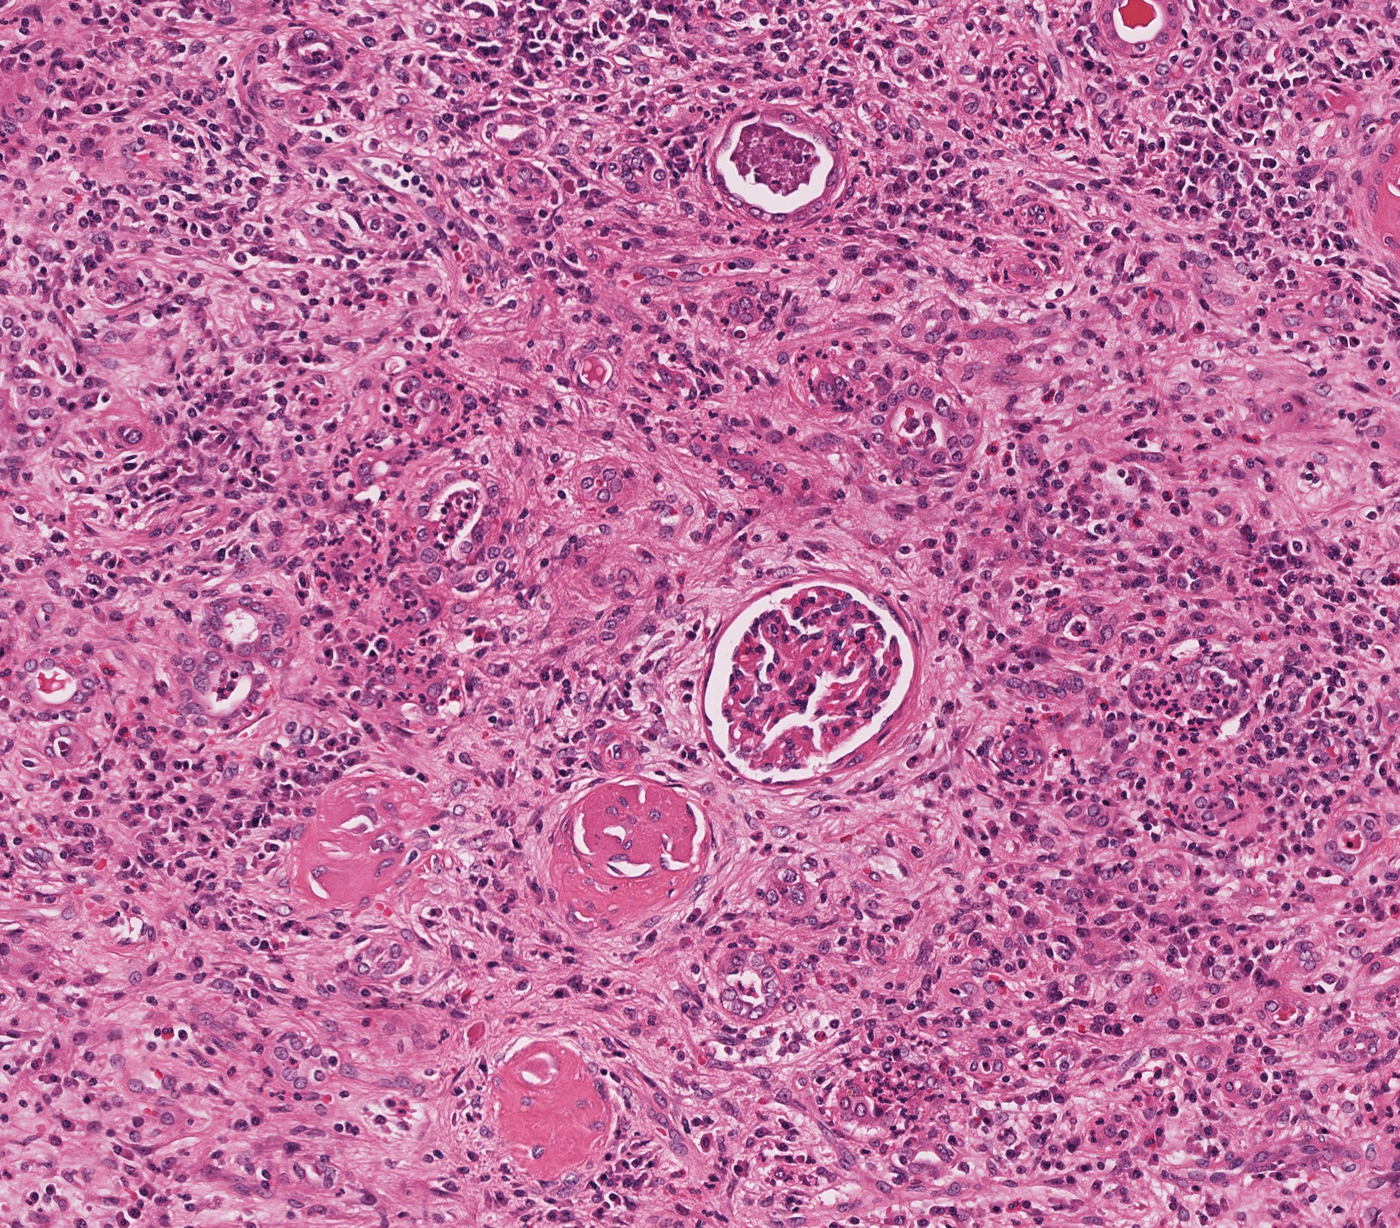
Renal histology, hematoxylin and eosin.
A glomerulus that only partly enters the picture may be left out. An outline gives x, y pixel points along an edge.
5 glomeruli: 2 non-sclerosed and 3 sclerotic.
Non-sclerosed:
- 853,566 737,595 707,648 695,709 715,765 765,798 828,793 883,769 921,718 932,659 914,605
- 828,115 749,106 708,152 717,212 767,245 825,226 852,173
Sclerotic:
- 407,779 344,781 303,824 291,886 347,914 397,885 430,834
- 561,1028 520,1045 481,1094 489,1156 529,1198 585,1174 620,1124 610,1064
- 695,774 634,774 578,790 552,845 553,909 600,943 657,923 704,889 720,829